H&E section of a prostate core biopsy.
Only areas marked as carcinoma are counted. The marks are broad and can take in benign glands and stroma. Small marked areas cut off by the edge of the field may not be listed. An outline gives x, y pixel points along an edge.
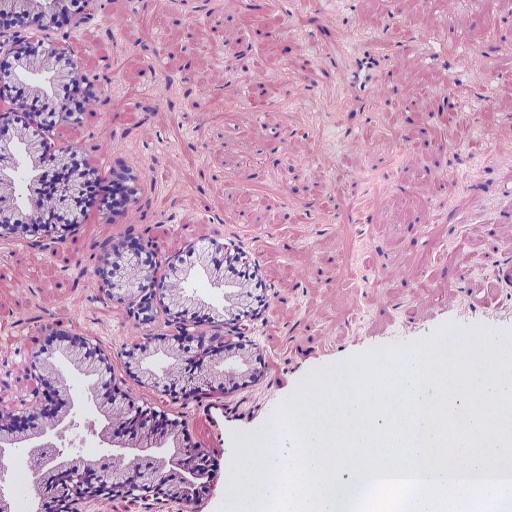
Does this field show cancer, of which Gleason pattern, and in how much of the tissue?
No carcinoma. Benign prostate.